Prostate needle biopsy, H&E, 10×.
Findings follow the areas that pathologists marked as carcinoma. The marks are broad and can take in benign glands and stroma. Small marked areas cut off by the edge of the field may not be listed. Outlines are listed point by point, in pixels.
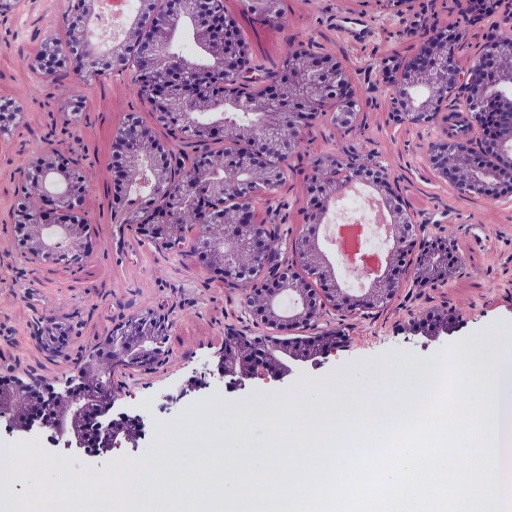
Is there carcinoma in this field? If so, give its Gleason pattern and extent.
Yes: adenocarcinoma, Gleason pattern 3.
Pattern 3 in about 75% of the tissue.
Pattern 3:
0,422 89,450 116,384 163,370 188,305 38,312 45,282 106,240 182,259 246,328 282,339 449,285 463,244 412,195 394,141 410,124 421,163 472,203 511,197 511,0 64,0 30,33 30,74 124,77 123,111 107,124 81,92 52,131 30,85 0,90 0,182 17,167 11,246 28,268 0,331 32,351 0,379